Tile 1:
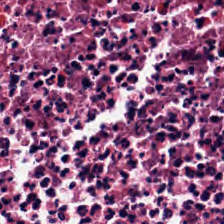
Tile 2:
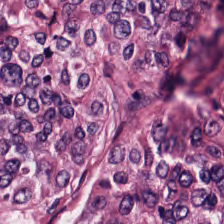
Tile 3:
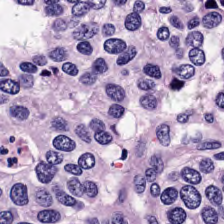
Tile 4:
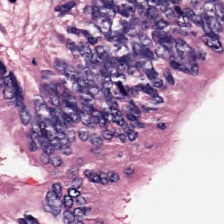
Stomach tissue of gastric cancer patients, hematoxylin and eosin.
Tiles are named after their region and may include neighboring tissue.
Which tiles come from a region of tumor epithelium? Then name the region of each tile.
Tiles 2, 3 and 4.
Tile 1: debris.
Tile 2: tumor epithelium.
Tile 3: tumor epithelium.
Tile 4: tumor epithelium.